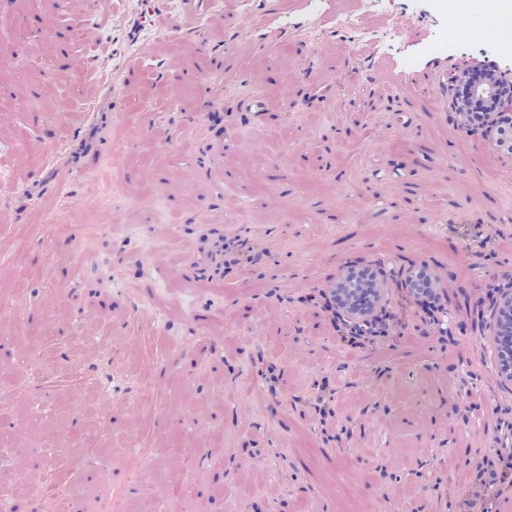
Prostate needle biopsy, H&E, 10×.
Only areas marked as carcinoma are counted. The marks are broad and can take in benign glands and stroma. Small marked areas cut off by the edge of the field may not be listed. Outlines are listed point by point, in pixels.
No carcinoma. Benign prostate.